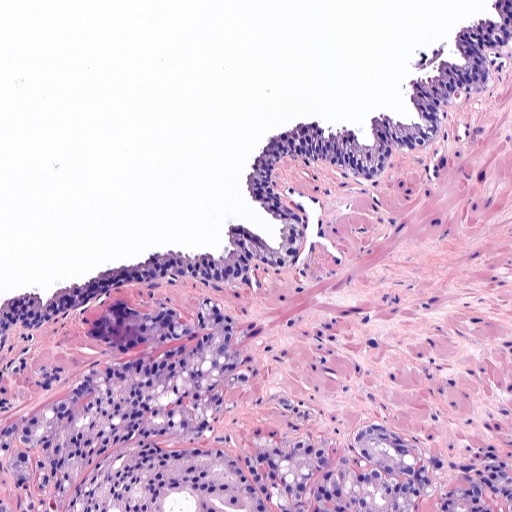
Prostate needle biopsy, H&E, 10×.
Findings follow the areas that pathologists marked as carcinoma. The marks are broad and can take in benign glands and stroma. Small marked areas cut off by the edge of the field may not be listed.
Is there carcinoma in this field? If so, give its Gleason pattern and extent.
Yes: adenocarcinoma, Gleason pattern 4.
Pattern 4 in about 35% of the tissue.
There is a cribriform component.